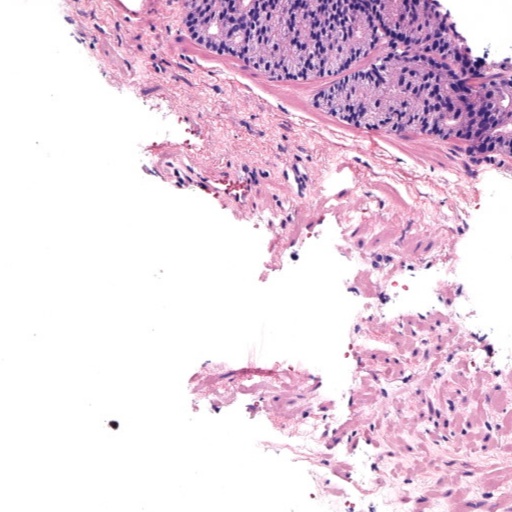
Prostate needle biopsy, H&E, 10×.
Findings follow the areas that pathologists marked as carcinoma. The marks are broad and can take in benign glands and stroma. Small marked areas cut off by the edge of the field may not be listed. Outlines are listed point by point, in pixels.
Adenocarcinoma of the prostate, Gleason pattern 4 in about 25% of the tissue.
Cribriform pattern: absent.
Pattern 4:
189,0 193,50 283,91 326,88 315,109 363,135 511,155 511,80 478,76 427,0